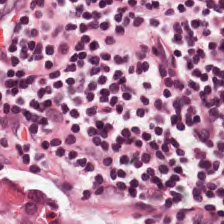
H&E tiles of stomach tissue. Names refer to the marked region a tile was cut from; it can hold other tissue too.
Lymphocyte aggregate.